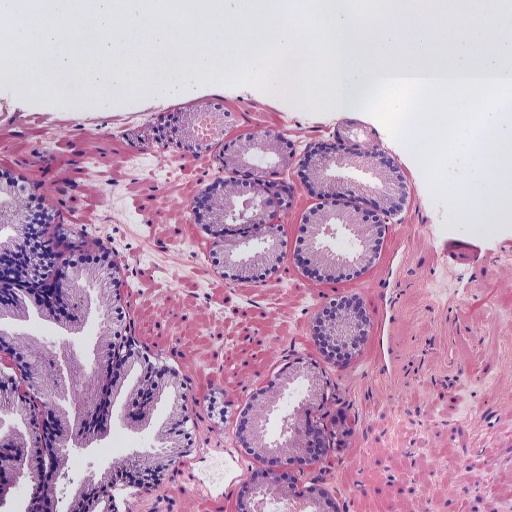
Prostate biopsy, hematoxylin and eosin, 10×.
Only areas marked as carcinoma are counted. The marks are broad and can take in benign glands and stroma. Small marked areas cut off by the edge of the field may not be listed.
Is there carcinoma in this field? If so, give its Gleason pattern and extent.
Yes: adenocarcinoma, Gleason pattern 3.
Pattern 3 in about 30% of the tissue.